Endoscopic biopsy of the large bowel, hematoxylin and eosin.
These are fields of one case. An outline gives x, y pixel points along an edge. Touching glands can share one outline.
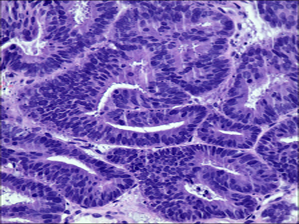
Tumor in the picture above:
(0, 0) (0, 70) (25, 76) (0, 98) (0, 223) (60, 223) (68, 200) (99, 207) (133, 188) (174, 223) (286, 223) (297, 209) (262, 202) (298, 181) (298, 0) (257, 0) (280, 32) (272, 50) (241, 53) (208, 0)
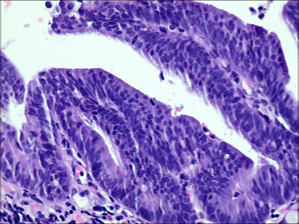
Tumor in the picture above:
(0, 51) (0, 177) (42, 200) (68, 196) (64, 153) (150, 223) (263, 223) (298, 197) (298, 97) (273, 32) (195, 0) (60, 0) (52, 23) (94, 28) (185, 72) (262, 153) (256, 173) (197, 120) (102, 69) (37, 73) (17, 137) (3, 117) (23, 81)
(288, 0) (282, 11) (282, 16) (298, 30) (298, 0)
Diagnosis: colorectal adenocarcinoma.